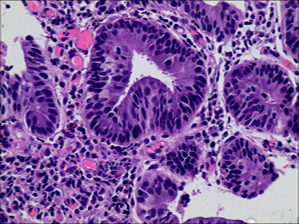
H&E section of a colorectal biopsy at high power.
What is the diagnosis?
Colorectal adenocarcinoma.